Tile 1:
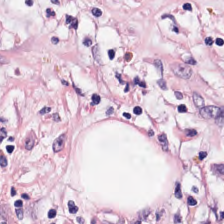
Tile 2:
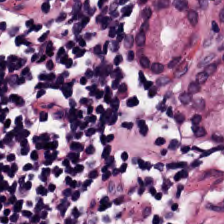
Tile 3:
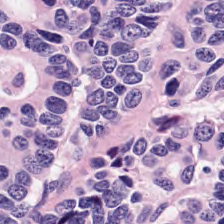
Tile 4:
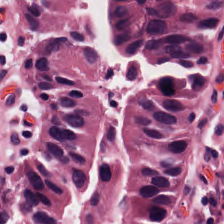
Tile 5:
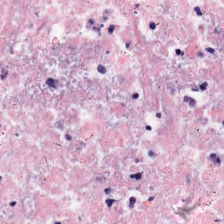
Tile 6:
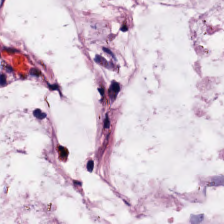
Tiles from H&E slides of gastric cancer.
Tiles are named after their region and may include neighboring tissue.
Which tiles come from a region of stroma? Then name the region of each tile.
Tile 1.
Tile 1: stroma.
Tile 2: lymphocyte aggregate.
Tile 3: tumor epithelium.
Tile 4: tumor epithelium.
Tile 5: debris.
Tile 6: mucin.